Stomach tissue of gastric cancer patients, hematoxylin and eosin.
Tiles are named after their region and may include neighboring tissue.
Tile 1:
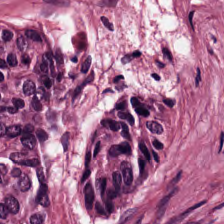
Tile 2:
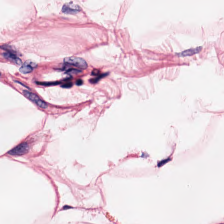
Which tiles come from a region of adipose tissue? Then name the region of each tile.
Tile 2.
Tile 1: tumor epithelium.
Tile 2: adipose tissue.